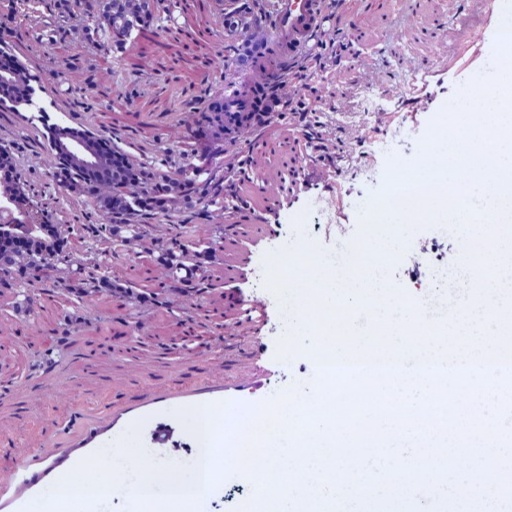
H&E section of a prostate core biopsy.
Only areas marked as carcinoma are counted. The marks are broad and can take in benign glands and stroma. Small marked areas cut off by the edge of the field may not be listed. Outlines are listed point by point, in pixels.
Adenocarcinoma, Gleason pattern 5 in under 5% of the tissue.
Pattern 5:
176,306 174,302 168,297 153,293 150,290 144,289 139,284 126,279 125,277 122,277 117,274 115,275 114,273 100,273 98,275 97,274 89,283 74,283 73,280 61,280 60,282 55,283 55,292 72,300 81,300 82,303 80,306 75,309 71,309 63,316 63,327 58,337 56,338 57,339 55,340 53,347 61,353 69,353 83,344 81,340 76,340 73,337 73,333 76,328 83,327 86,331 92,331 97,327 97,319 82,315 80,312 87,298 94,295 95,293 107,292 110,295 122,297 131,302 133,305 148,309 154,309 162,313 172,313 175,311 174,307